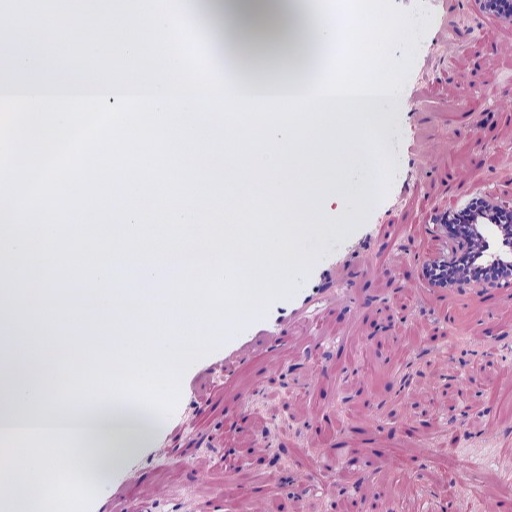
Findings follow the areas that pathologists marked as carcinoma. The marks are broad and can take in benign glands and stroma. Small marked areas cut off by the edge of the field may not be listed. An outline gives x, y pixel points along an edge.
Prostate needle biopsy, H&E, 10×.
No carcinoma. Benign prostate.